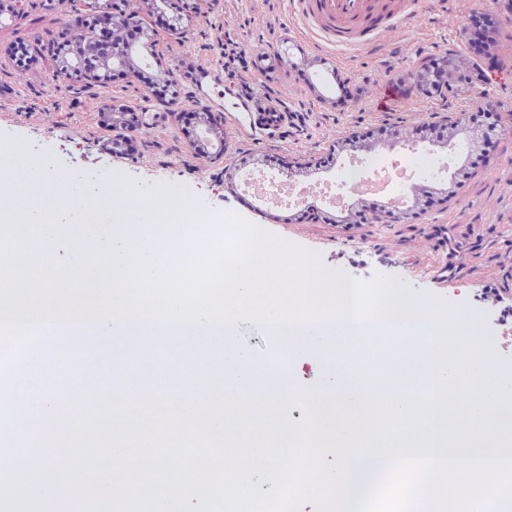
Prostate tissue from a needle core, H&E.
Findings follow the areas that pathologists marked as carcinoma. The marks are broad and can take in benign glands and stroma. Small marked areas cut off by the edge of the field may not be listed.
Prostatic adenocarcinoma, Gleason pattern 3 in about 25% and pattern 4 in about 20% of the tissue.
Cribriform pattern: absent.